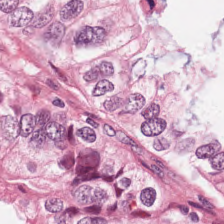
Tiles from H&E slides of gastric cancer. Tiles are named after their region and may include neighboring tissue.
Tissue type: tumor epithelium.